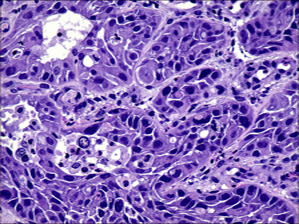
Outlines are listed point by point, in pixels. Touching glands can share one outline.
Endoscopic biopsy of the large bowel, hematoxylin and eosin.
Tumor:
(0, 68) (29, 80) (74, 80) (91, 94) (123, 86) (162, 14) (119, 14) (124, 0) (0, 0)
(0, 96) (0, 205) (24, 223) (294, 223) (251, 184) (164, 189) (250, 125) (244, 102) (201, 107) (164, 135) (125, 109) (66, 128) (45, 96)
(224, 26) (196, 17) (167, 24) (136, 69) (138, 81) (153, 85) (216, 56) (224, 46)
(220, 72) (214, 68) (200, 68) (176, 77) (155, 97) (155, 108) (167, 117) (175, 113) (174, 108) (181, 106) (190, 94) (219, 80)
(298, 63) (290, 57) (249, 63) (239, 68) (236, 81) (244, 88) (254, 89) (286, 75) (298, 73)
(298, 84) (288, 85) (263, 106) (254, 126) (240, 141) (238, 155) (261, 156) (298, 148)
(298, 0) (273, 0) (255, 18) (240, 26) (238, 39) (244, 49) (254, 55) (282, 50) (298, 51)
The findings are those of colorectal adenocarcinoma.